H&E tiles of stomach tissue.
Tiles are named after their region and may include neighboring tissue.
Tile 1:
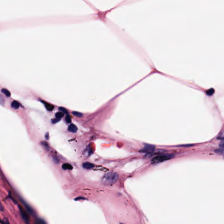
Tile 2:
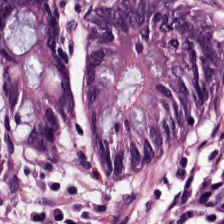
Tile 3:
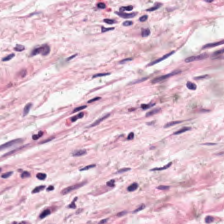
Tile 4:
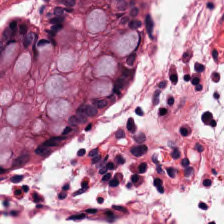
Tile 1: adipose tissue.
Tile 2: normal gastric mucosa.
Tile 3: stroma.
Tile 4: normal gastric mucosa.